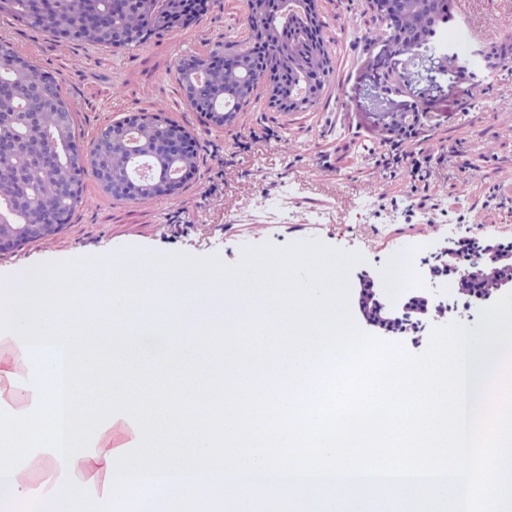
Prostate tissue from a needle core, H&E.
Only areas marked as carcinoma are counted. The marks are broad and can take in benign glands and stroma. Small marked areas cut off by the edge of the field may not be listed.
Diagnosis: adenocarcinoma of the prostate
Gleason pattern 4: about 65% of the tissue
Cribriform glands are present.